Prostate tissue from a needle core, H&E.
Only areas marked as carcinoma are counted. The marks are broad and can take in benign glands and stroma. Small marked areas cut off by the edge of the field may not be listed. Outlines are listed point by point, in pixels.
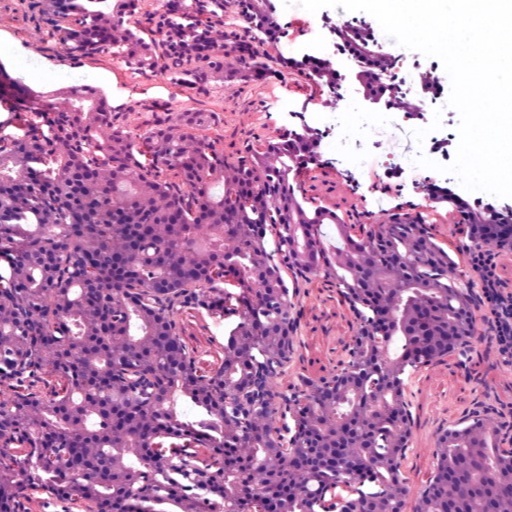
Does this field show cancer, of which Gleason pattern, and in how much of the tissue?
Yes: prostatic adenocarcinoma, Gleason pattern 4.
Pattern 4 in about 10% of the tissue.
Pattern 4:
(241, 509) (402, 511) (412, 493) (410, 511) (511, 511) (511, 459) (475, 423) (442, 428) (431, 443) (428, 475) (413, 494) (399, 473) (411, 417) (396, 374) (374, 361) (294, 405) (288, 443) (245, 474)